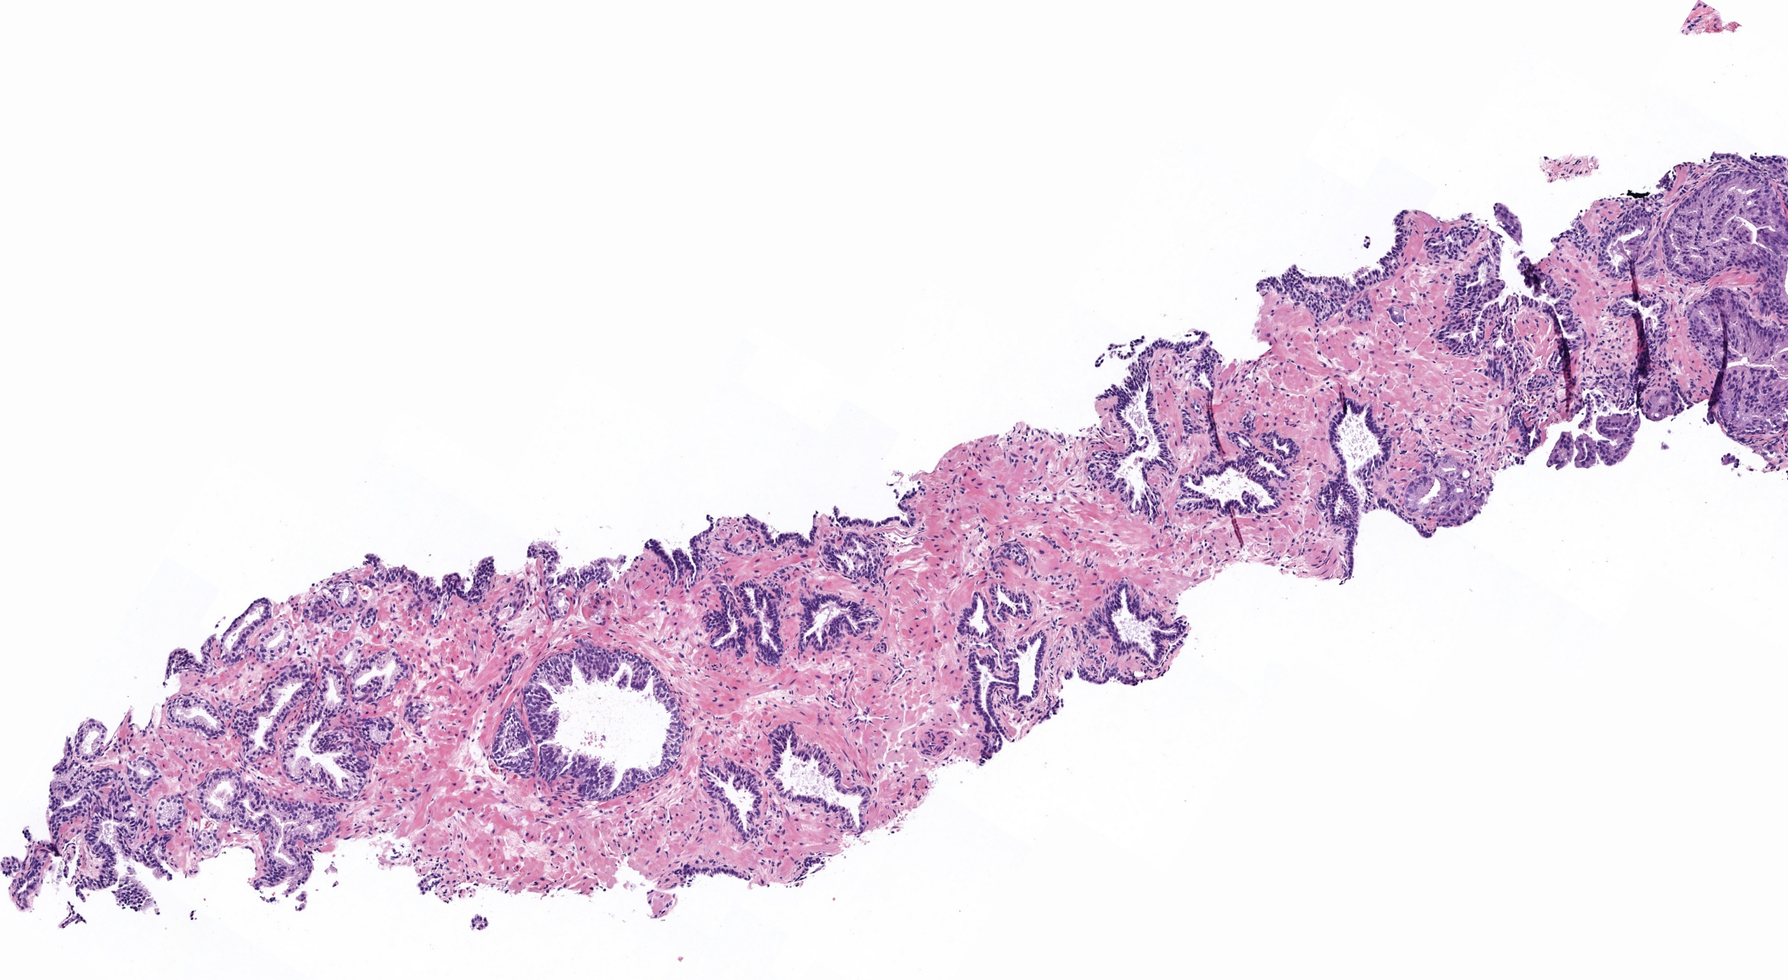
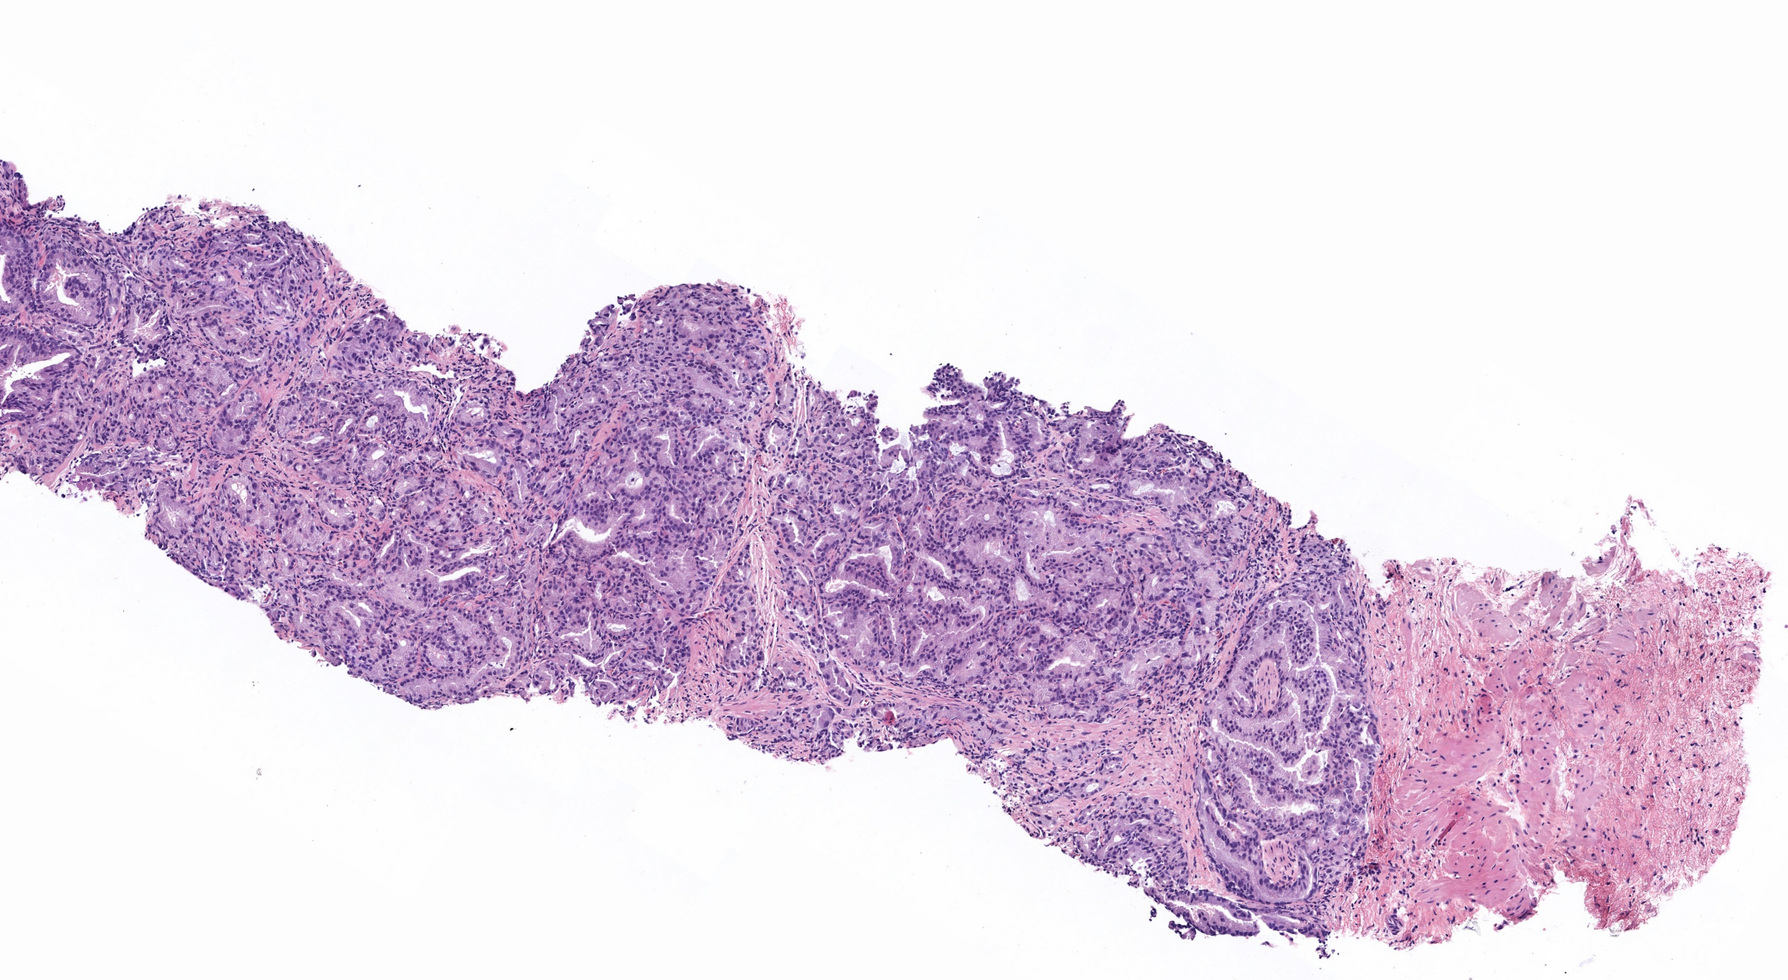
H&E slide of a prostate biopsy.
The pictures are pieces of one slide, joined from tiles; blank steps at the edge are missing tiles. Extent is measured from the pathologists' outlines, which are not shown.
Prostatic adenocarcinoma, Gleason score 4+4=8, grade group 4.
Carcinoma involves about 40% of the tissue.